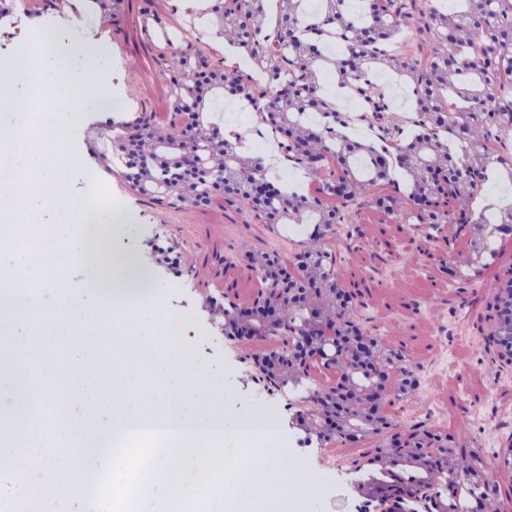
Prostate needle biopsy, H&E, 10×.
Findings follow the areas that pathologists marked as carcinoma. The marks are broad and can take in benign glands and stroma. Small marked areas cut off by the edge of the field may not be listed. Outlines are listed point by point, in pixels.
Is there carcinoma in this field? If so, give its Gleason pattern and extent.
Yes: adenocarcinoma, Gleason pattern 4.
Pattern 4 in about 80% of the tissue.
Pattern 4:
85,0 137,77 133,115 101,132 109,177 189,273 249,389 279,400 370,510 511,511 490,462 414,404 418,365 350,269 318,260 359,201 389,201 466,250 458,305 490,285 511,199 487,197 492,169 511,188 511,0 357,0 363,20 347,0 323,0 318,19 305,0